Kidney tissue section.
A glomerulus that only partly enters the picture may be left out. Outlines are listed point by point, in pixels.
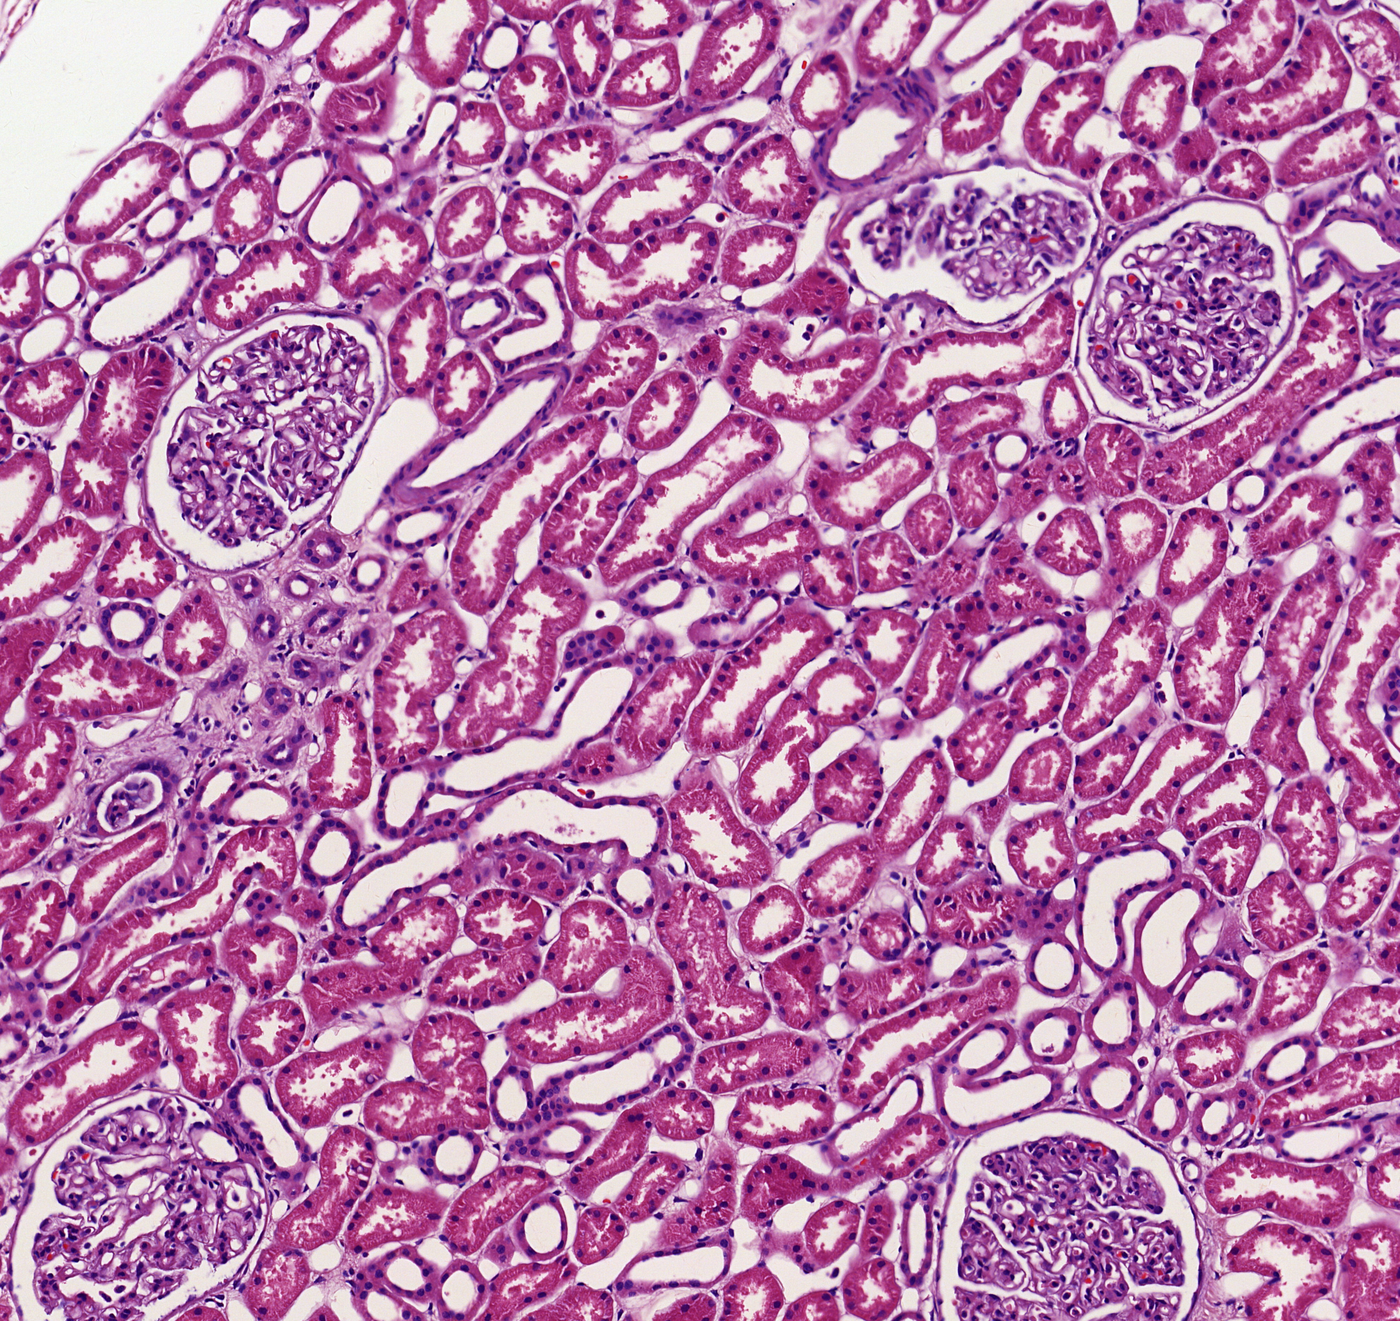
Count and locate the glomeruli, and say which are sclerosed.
5 glomeruli, none sclerosed.
Normal:
- (205, 1102) (146, 1087) (94, 1096) (51, 1132) (19, 1178) (21, 1320) (181, 1320) (256, 1243) (270, 1191) (cut by the edge)
- (376, 329) (342, 307) (297, 311) (229, 340) (188, 370) (144, 443) (144, 493) (153, 520) (188, 565) (234, 574) (274, 558) (339, 497) (367, 447) (387, 381)
- (842, 211) (854, 259) (887, 294) (982, 317) (1035, 308) (1077, 278) (1099, 237) (1096, 185) (974, 144) (877, 174)
- (1203, 1219) (1176, 1173) (1118, 1116) (1070, 1106) (1024, 1116) (952, 1150) (935, 1227) (934, 1320) (1183, 1320) (1206, 1268) (cut by the edge)
- (1258, 202) (1186, 194) (1104, 245) (1074, 334) (1085, 390) (1125, 419) (1174, 424) (1222, 410) (1259, 376) (1285, 329) (1297, 268) (1295, 235)